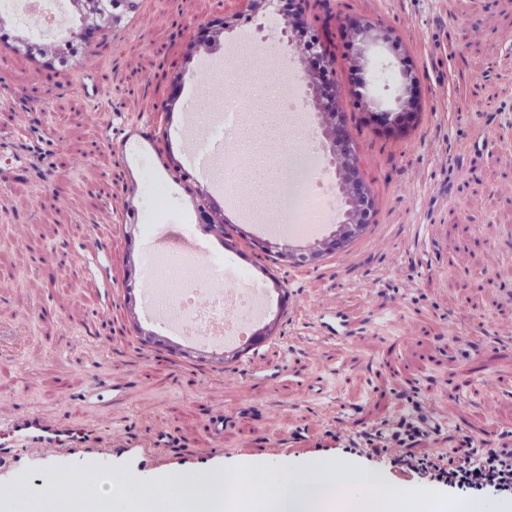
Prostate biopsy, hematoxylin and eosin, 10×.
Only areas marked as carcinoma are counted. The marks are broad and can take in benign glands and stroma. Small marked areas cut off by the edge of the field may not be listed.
Diagnosis: prostatic adenocarcinoma
Gleason pattern 3: about 30% of the tissue
Gleason pattern 4: under 5% of the tissue